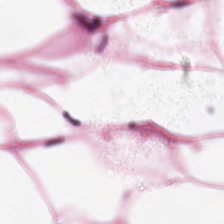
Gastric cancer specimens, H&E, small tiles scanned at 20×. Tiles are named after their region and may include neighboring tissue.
Region of adipose tissue.
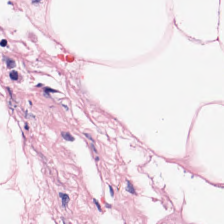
Region of adipose tissue.
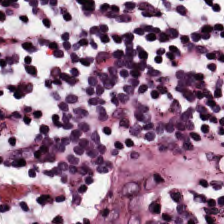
Region of lymphocyte aggregate.
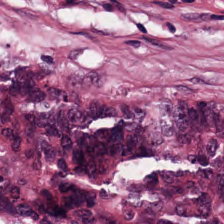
Region of tumor epithelium.
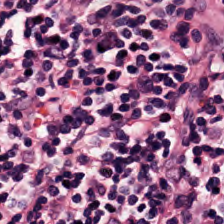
Region of lymphocyte aggregate.
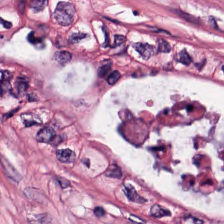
Region of tumor epithelium.